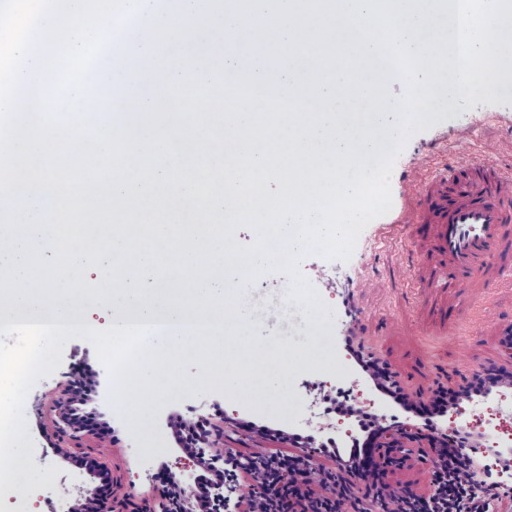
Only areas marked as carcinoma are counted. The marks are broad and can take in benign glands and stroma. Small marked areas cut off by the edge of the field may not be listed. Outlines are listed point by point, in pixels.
Prostate biopsy, hematoxylin and eosin, 10×.
No carcinoma. Benign prostate.